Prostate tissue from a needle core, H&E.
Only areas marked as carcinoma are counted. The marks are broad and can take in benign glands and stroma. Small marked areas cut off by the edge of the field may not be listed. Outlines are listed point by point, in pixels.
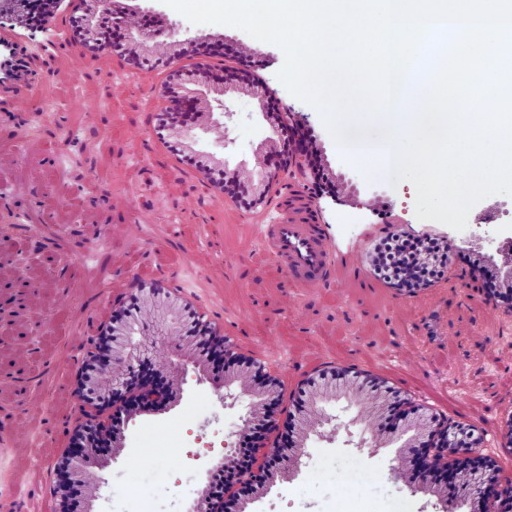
No carcinoma. Benign prostate.